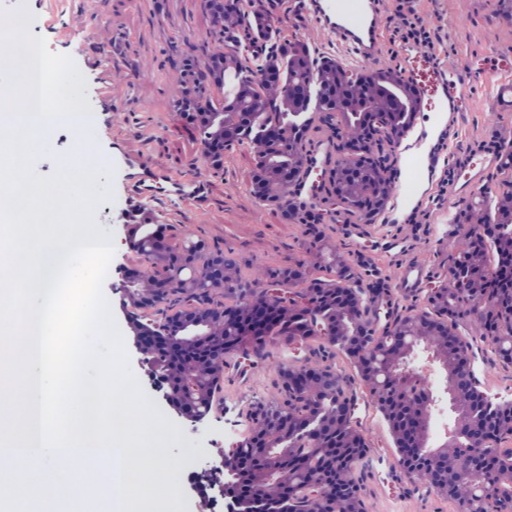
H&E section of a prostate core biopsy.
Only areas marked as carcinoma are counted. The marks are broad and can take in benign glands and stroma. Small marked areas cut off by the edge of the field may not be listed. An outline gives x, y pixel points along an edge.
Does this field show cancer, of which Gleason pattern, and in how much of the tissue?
Yes: adenocarcinoma, Gleason pattern 4.
Pattern 4 in about 75% of the tissue.
Pattern 4:
207,0 217,50 203,64 199,152 225,187 229,152 251,145 243,196 304,231 296,258 260,267 252,249 208,254 212,238 177,237 163,212 137,208 123,226 121,315 159,393 204,423 229,352 265,359 303,337 321,360 275,369 274,399 242,410 242,443 213,462 234,511 381,511 368,494 373,446 350,424 347,359 402,460 460,511 511,511 511,75 494,91 494,133 442,176 461,101 440,0 364,0 363,29 326,0